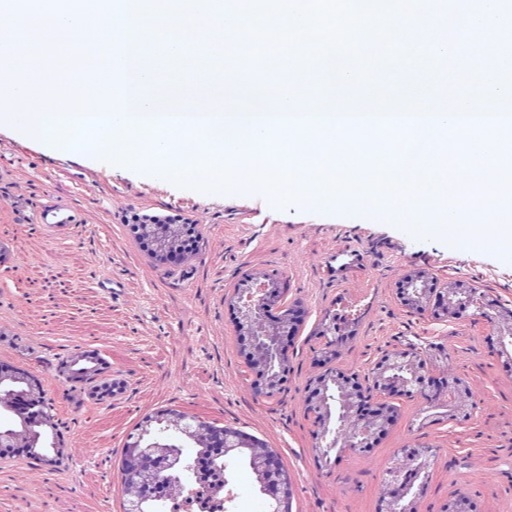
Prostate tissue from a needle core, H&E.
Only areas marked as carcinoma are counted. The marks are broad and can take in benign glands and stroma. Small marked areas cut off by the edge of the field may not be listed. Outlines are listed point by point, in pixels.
Adenocarcinoma of the prostate, Gleason pattern 3 in about 30% of the tissue.
Pattern 3:
248,246 227,290 226,335 304,458 359,511 473,511 459,496 438,495 444,446 511,395 511,312 479,287 403,278 397,333 379,346 375,298 291,317 288,267 271,249